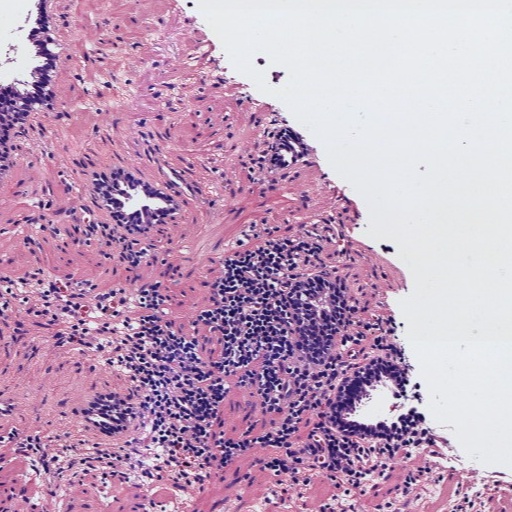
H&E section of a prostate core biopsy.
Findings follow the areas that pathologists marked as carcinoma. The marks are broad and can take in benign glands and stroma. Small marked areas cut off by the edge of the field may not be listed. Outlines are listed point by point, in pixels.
No carcinoma. Benign prostate.